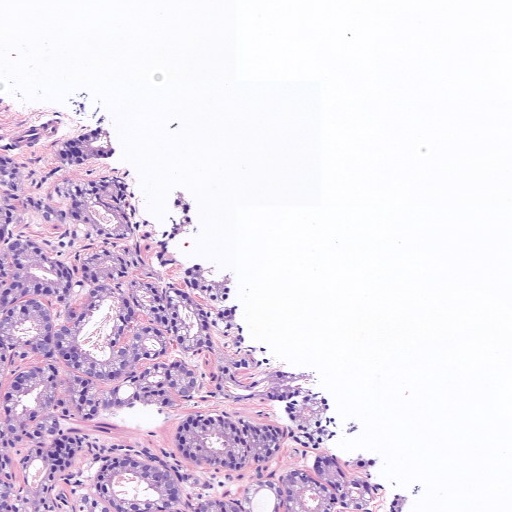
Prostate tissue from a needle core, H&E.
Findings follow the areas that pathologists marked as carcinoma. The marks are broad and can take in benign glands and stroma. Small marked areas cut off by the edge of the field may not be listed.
Adenocarcinoma of the prostate, Gleason pattern 3 in nearly all of the tissue.